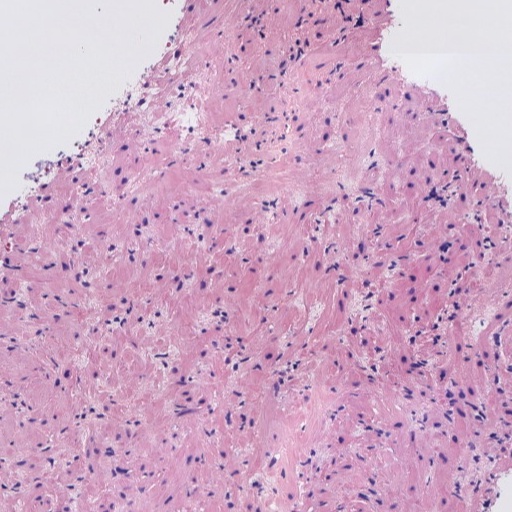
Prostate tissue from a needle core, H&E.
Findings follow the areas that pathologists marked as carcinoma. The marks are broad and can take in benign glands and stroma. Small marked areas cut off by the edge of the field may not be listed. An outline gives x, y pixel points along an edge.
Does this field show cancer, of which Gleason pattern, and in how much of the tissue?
Benign prostatic tissue; no carcinoma.